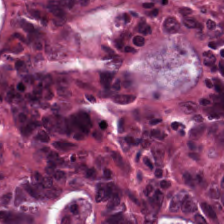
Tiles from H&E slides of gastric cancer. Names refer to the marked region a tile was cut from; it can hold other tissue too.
Tumor epithelium.
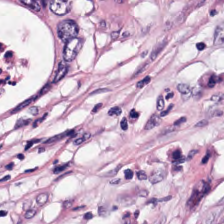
Stroma.
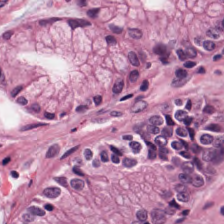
Normal gastric mucosa.
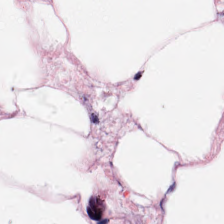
Adipose tissue.
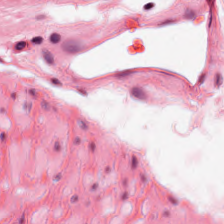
Smooth muscle.
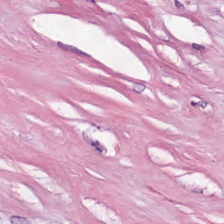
Stroma.